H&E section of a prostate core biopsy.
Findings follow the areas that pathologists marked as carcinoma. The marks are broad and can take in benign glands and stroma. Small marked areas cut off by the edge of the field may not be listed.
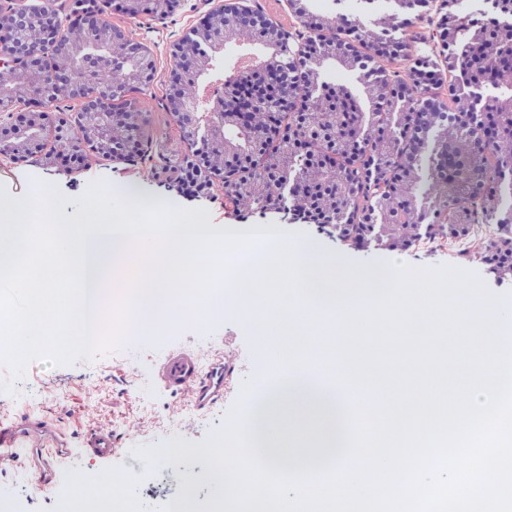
Adenocarcinoma, Gleason pattern 4 in about 85% of the tissue.
No cribriform glands.